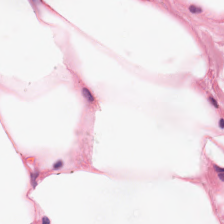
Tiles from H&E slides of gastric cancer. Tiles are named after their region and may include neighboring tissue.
Tissue class: adipose tissue.
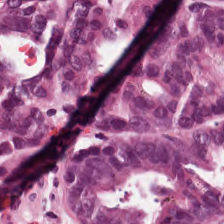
Tissue class: tumor epithelium.
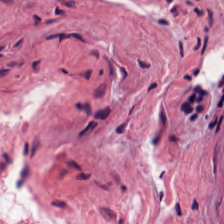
Tissue class: smooth muscle.
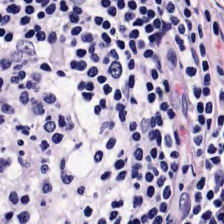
Tissue class: lymphocyte aggregate.
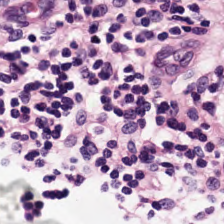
Tissue class: lymphocyte aggregate.
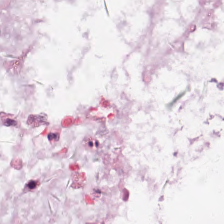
Tissue class: mucin.